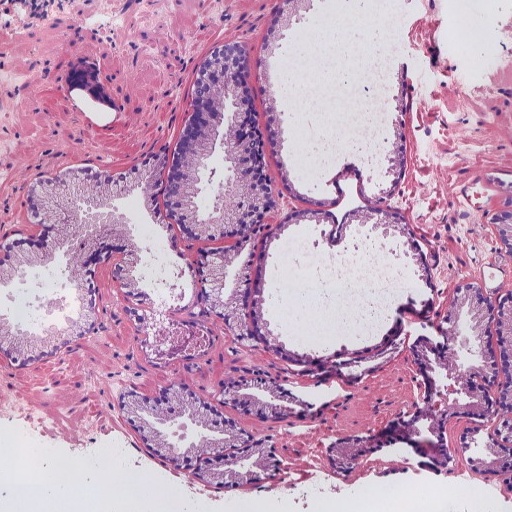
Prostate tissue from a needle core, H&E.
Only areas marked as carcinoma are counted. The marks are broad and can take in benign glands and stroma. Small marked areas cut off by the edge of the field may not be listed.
Adenocarcinoma, Gleason pattern 3 in about 60% of the tissue.